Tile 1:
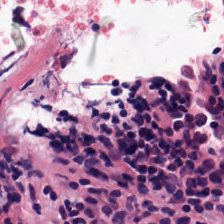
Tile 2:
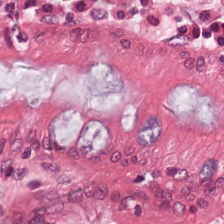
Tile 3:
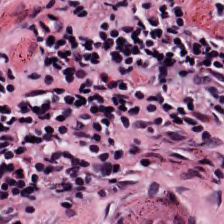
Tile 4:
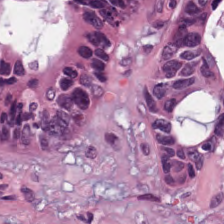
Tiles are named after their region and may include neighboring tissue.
Gastric cancer specimens, H&E, small tiles scanned at 20×.
Tile 1: lymphocyte aggregate.
Tile 2: normal gastric mucosa.
Tile 3: lymphocyte aggregate.
Tile 4: tumor epithelium.